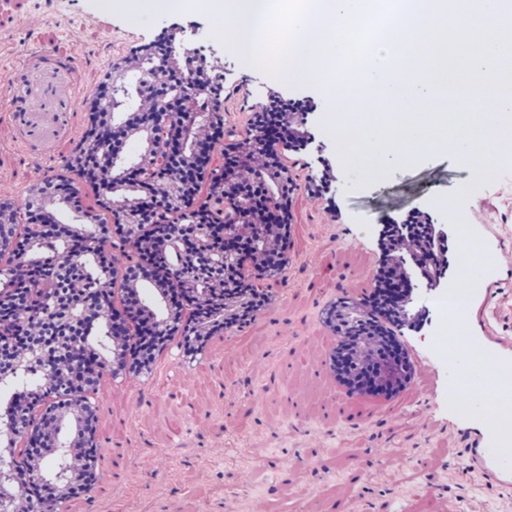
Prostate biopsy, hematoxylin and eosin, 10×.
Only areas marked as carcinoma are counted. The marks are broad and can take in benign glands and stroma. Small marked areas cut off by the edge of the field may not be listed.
Diagnosis: adenocarcinoma
Gleason pattern 4: about 35% of the tissue
Gleason pattern 3: about 5% of the tissue
Cribriform glands are present.